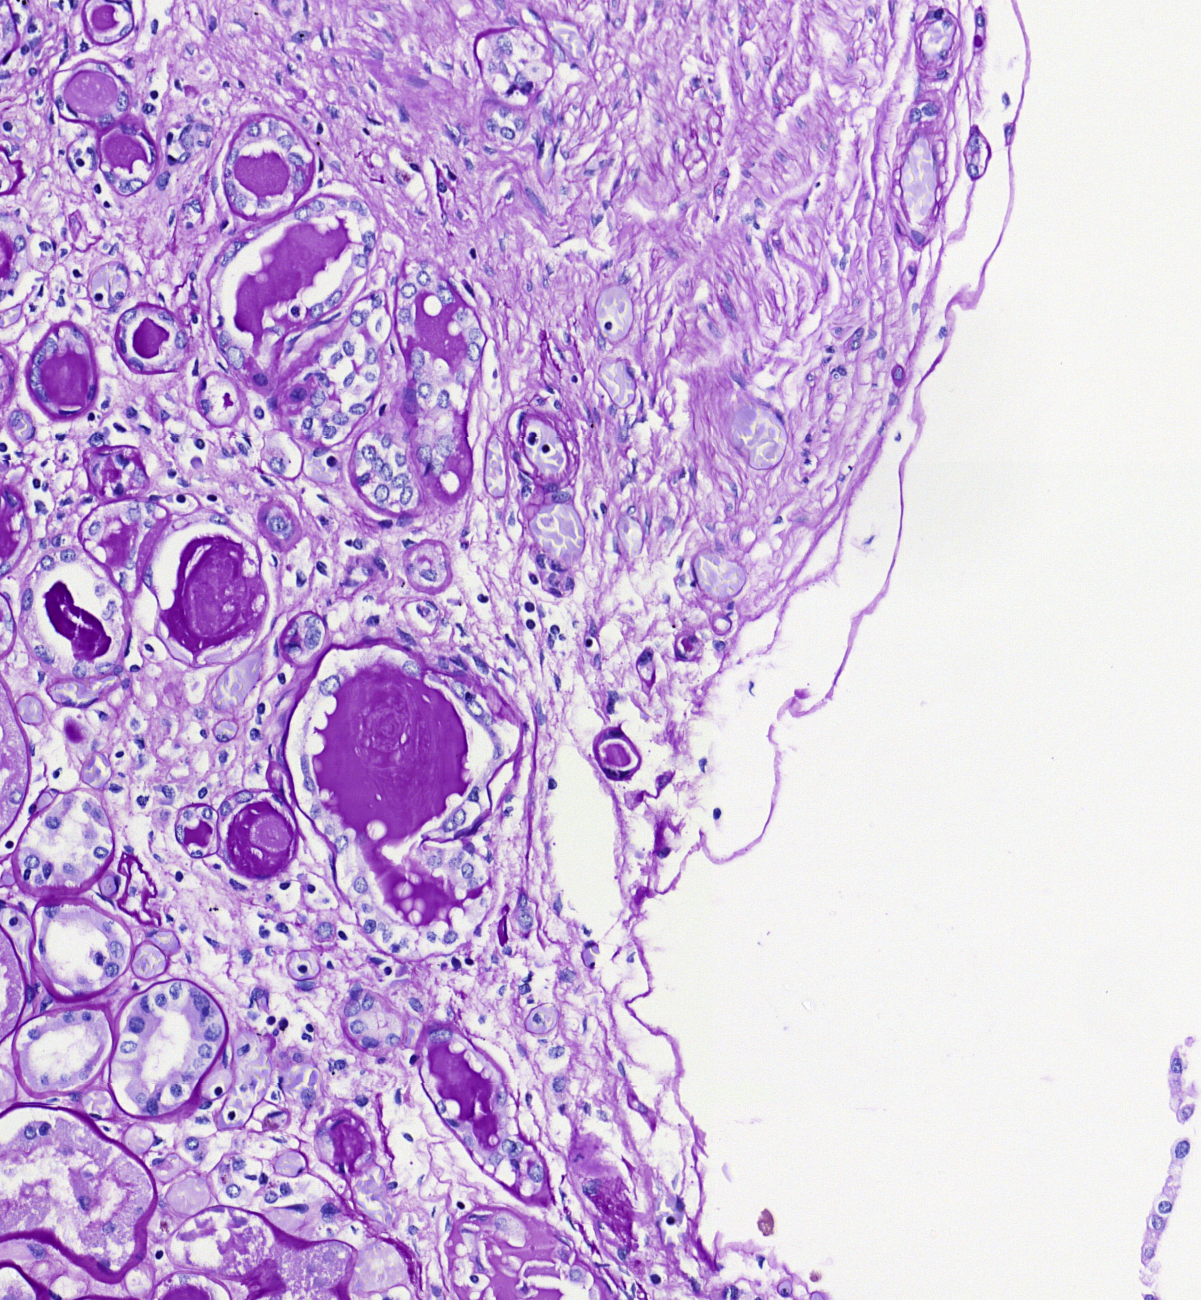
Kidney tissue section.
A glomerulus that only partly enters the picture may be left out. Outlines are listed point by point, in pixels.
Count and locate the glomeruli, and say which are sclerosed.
One sclerosed glomerulus.
Sclerosed:
- (340, 637) (310, 666) (279, 739) (281, 781) (327, 858) (353, 934) (391, 951) (471, 969) (490, 934) (491, 891) (475, 854) (448, 822) (462, 786) (512, 721) (488, 688) (453, 667) (380, 638)